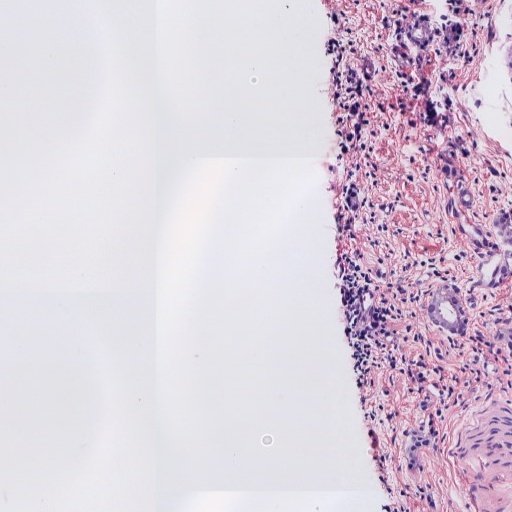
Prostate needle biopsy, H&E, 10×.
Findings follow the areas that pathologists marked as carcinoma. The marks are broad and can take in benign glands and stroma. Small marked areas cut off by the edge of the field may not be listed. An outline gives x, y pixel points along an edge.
Diagnosis: prostatic adenocarcinoma
Gleason pattern 3: about 20% of the tissue
Pattern 3:
442,393 435,400 429,399 426,395 422,396 416,409 416,416 421,422 414,429 406,426 401,433 400,441 403,446 405,466 415,468 418,478 428,477 422,454 438,455 443,444 443,426 440,422 446,414 440,407 446,397
415,14 407,23 407,30 416,47 416,65 424,78 433,86 446,116 446,137 441,151 442,172 447,179 453,180 456,187 455,196 459,203 466,209 478,211 491,219 506,248 481,262 472,283 465,292 458,289 454,280 446,279 438,283 428,298 427,318 442,333 460,341 464,357 457,370 461,374 466,374 468,370 483,365 482,352 471,343 473,309 479,304 479,293 496,292 511,277 511,209 500,211 495,206 504,194 496,181 504,179 503,169 483,157 470,132 462,131 458,127 457,107 451,98 460,84 457,65 442,69 439,65 451,61 458,55 465,36 460,27 465,25 456,21 446,21 439,25 427,16